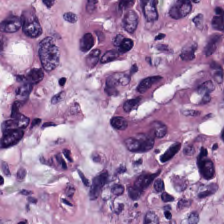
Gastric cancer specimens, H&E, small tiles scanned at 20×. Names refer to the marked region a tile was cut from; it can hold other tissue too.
Tissue class: tumor epithelium.
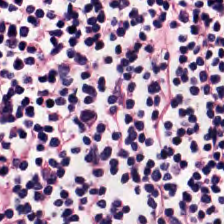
Tissue class: lymphocyte aggregate.
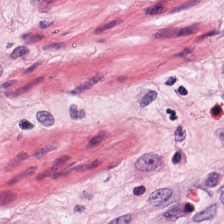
Tissue class: smooth muscle.
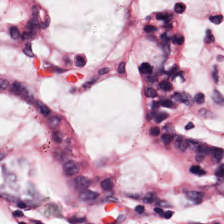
Tissue class: mucin.
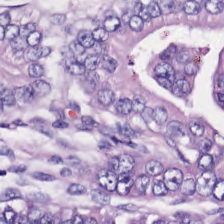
Tissue class: tumor epithelium.
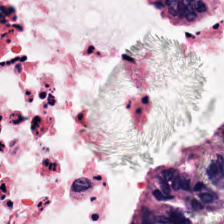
Tissue class: debris.